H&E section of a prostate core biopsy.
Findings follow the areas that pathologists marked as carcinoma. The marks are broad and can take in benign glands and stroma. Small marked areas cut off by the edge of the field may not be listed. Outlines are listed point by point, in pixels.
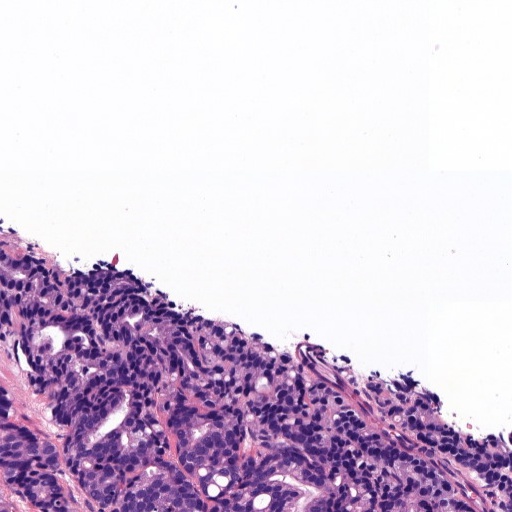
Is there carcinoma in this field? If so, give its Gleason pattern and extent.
Yes: adenocarcinoma of the prostate, Gleason pattern 4.
Pattern 4 in about 35% of the tissue.
Pattern 4:
22,310 17,359 37,406 51,408 48,424 62,437 71,491 97,511 336,511 334,482 306,452 241,455 247,423 239,410 192,414 173,399 161,422 150,399 162,356 150,341 107,348 78,316 41,304